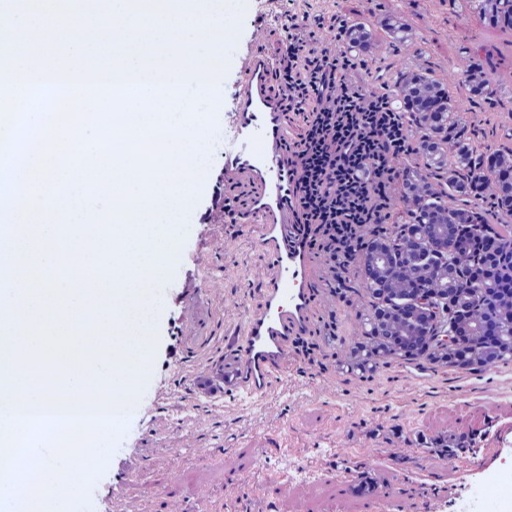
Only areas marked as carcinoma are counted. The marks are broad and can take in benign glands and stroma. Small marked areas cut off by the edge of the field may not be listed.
Prostate biopsy, hematoxylin and eosin, 10×.
Adenocarcinoma of the prostate, Gleason pattern 5 in under 5% and pattern 4 in under 5% of the tissue.